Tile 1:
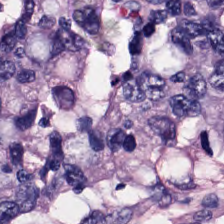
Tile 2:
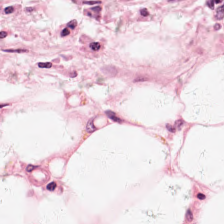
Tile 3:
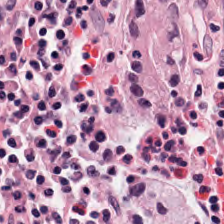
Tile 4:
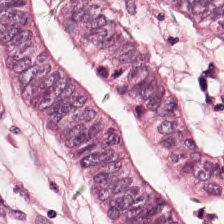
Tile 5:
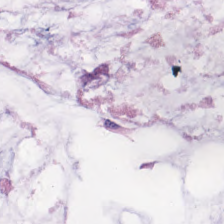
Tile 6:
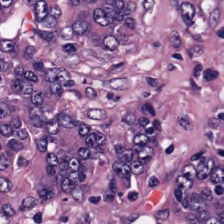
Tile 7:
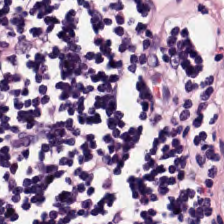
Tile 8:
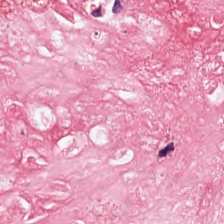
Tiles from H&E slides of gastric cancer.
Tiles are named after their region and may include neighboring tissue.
Tile 1: tumor epithelium.
Tile 2: adipose tissue.
Tile 3: lymphocyte aggregate.
Tile 4: tumor epithelium.
Tile 5: mucin.
Tile 6: tumor epithelium.
Tile 7: lymphocyte aggregate.
Tile 8: debris.